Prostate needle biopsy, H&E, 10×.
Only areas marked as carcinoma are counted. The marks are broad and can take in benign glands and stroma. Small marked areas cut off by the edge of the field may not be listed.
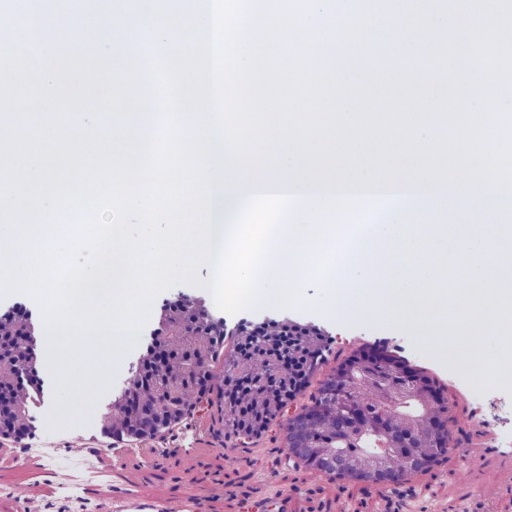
Diagnosis: adenocarcinoma
Gleason pattern 4: about 50% of the tissue
Cribriform glands are present.